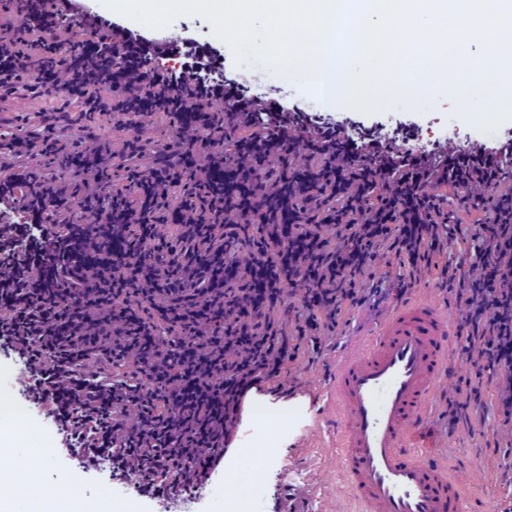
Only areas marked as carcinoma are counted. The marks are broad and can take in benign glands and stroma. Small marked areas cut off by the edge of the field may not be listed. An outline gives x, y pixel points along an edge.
H&E section of a prostate core biopsy.
Adenocarcinoma, Gleason pattern 5 in about 75% of the tissue.
Pattern 5:
0,0 9,386 83,474 192,511 258,387 347,305 415,297 484,219 504,136 500,160 458,128 306,109 217,45 82,0
509,212 499,236 473,261 468,278 463,283 461,293 455,299 455,303 467,330 486,355 500,368 511,385 511,212